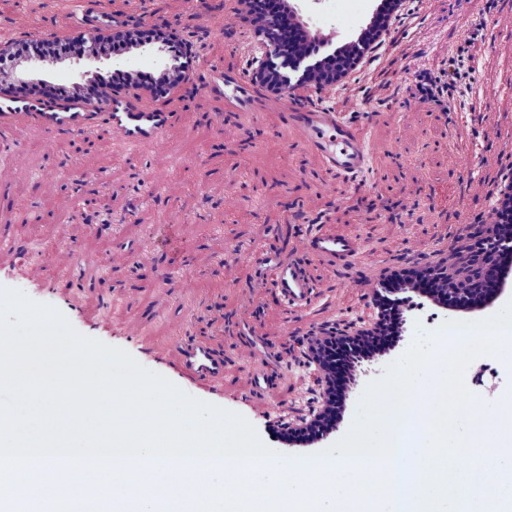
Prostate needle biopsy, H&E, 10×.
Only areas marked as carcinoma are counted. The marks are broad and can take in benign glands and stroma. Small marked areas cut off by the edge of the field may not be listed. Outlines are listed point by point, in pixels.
No carcinoma. Benign prostate.